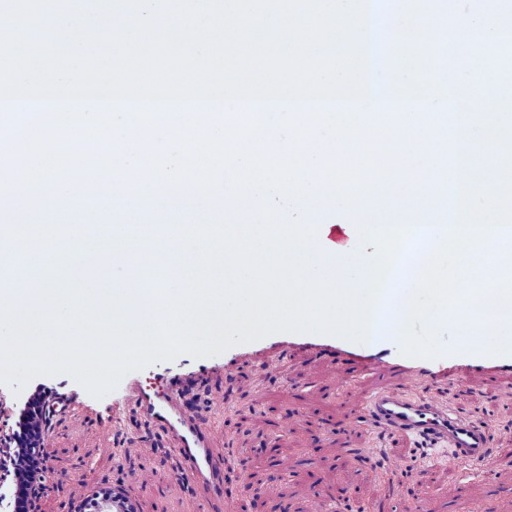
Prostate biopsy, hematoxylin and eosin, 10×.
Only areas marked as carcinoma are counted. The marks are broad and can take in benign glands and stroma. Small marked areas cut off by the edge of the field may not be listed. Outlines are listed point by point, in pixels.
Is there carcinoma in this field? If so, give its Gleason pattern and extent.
No carcinoma. Benign prostate.